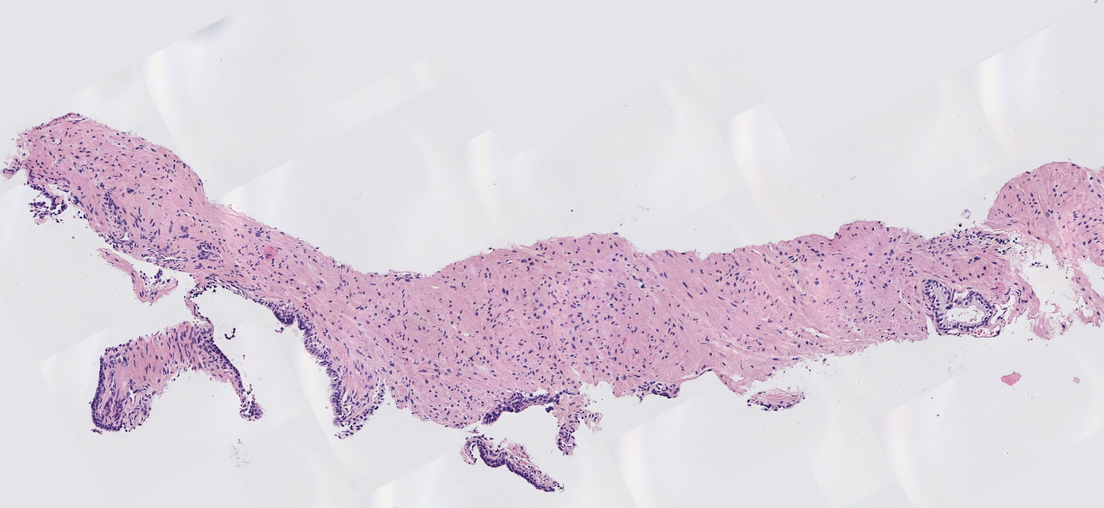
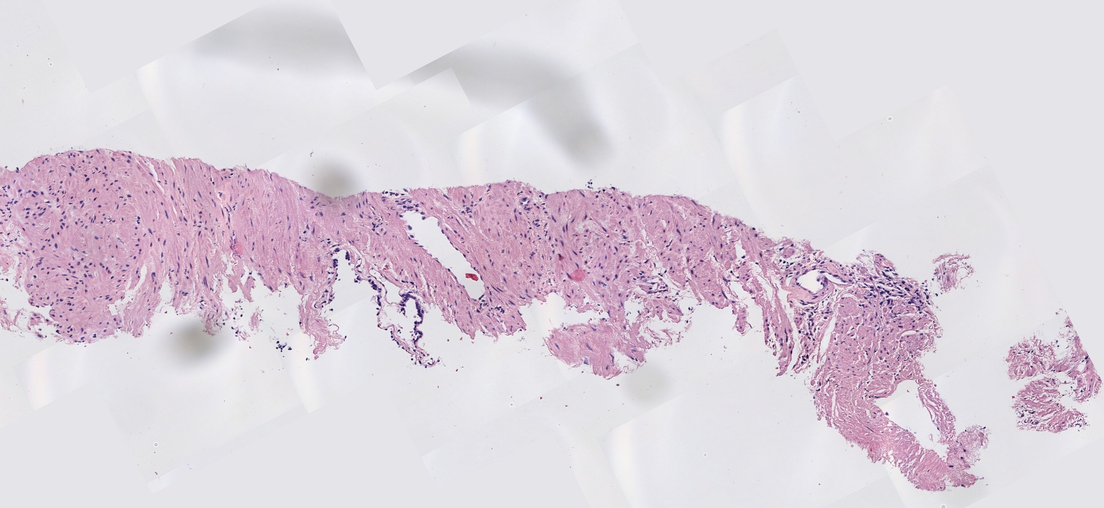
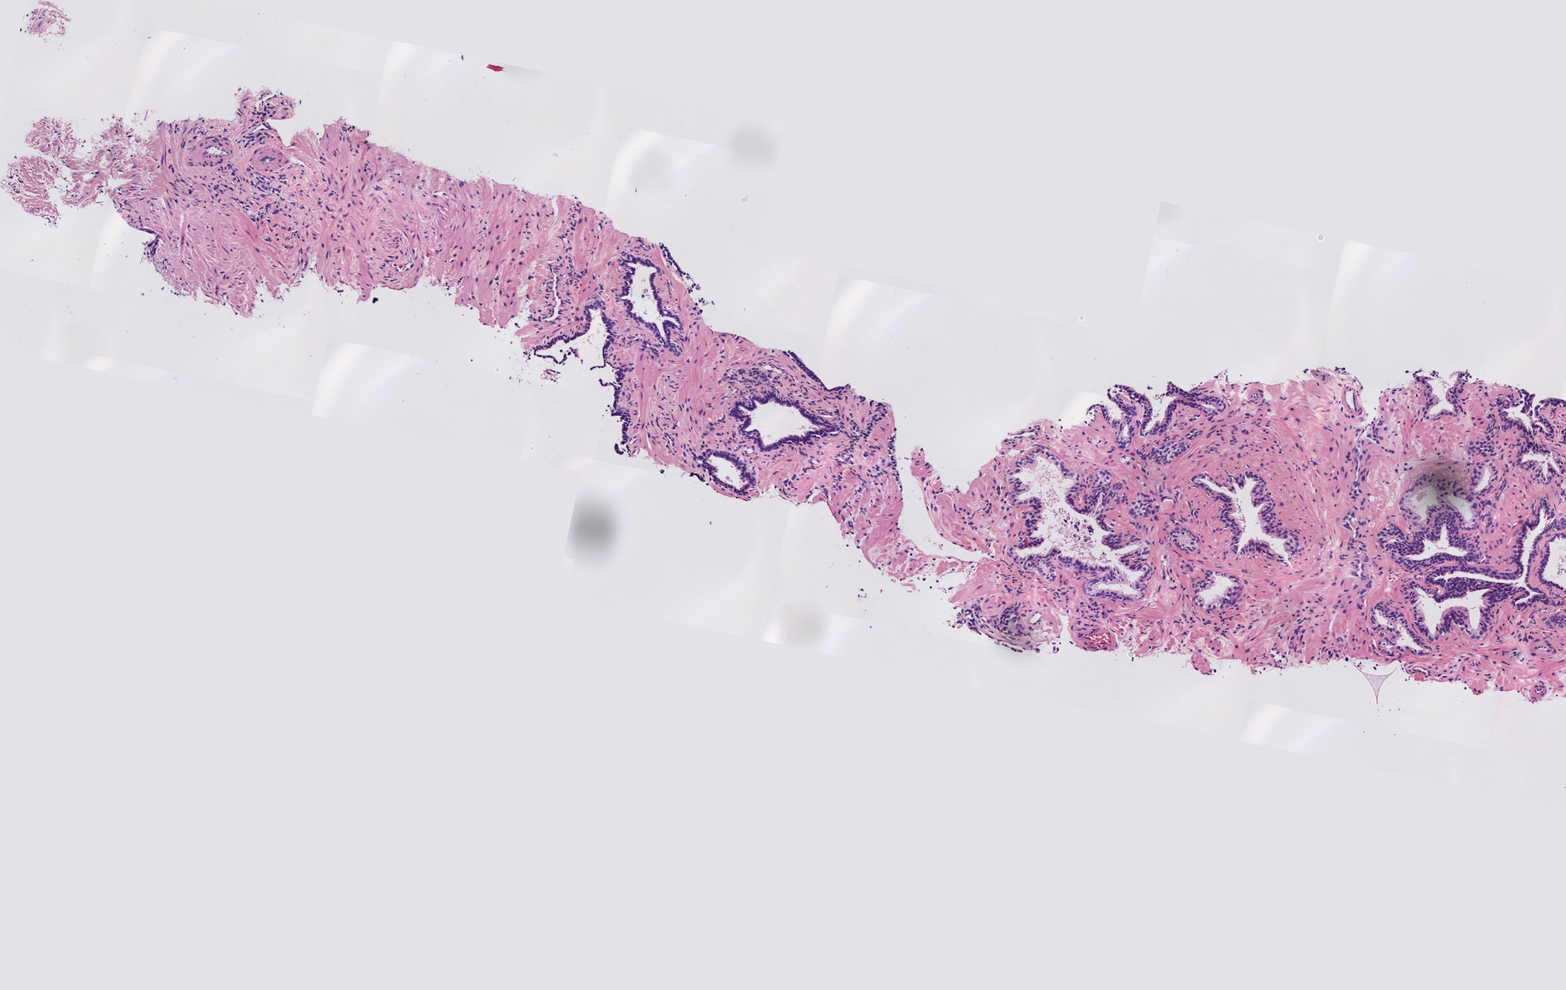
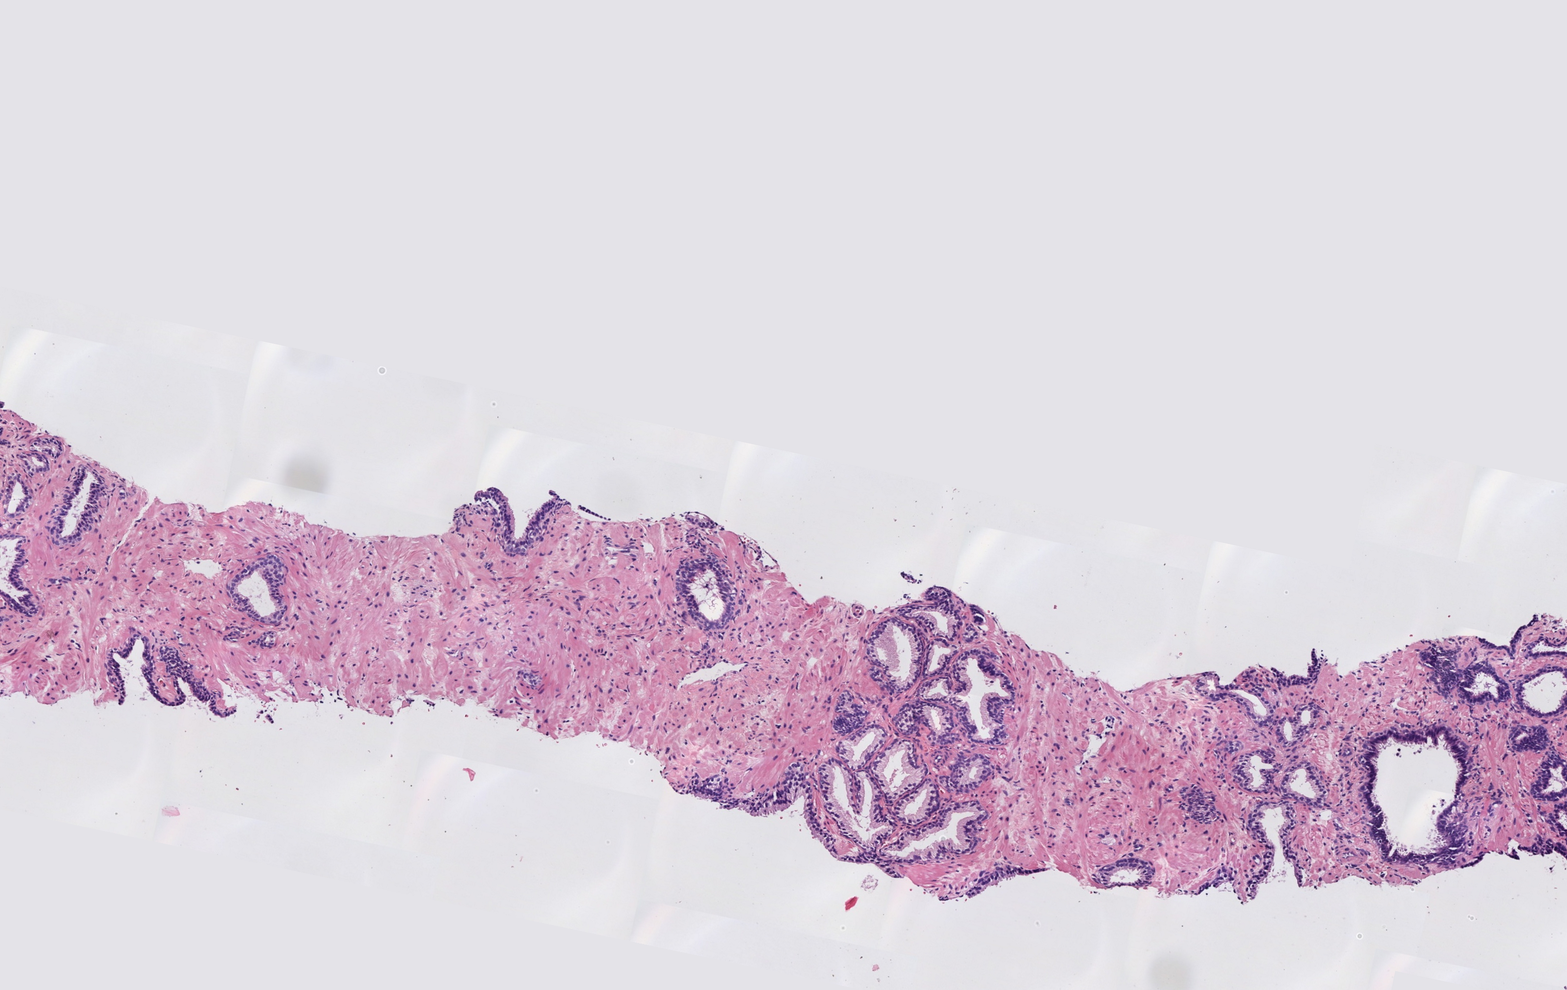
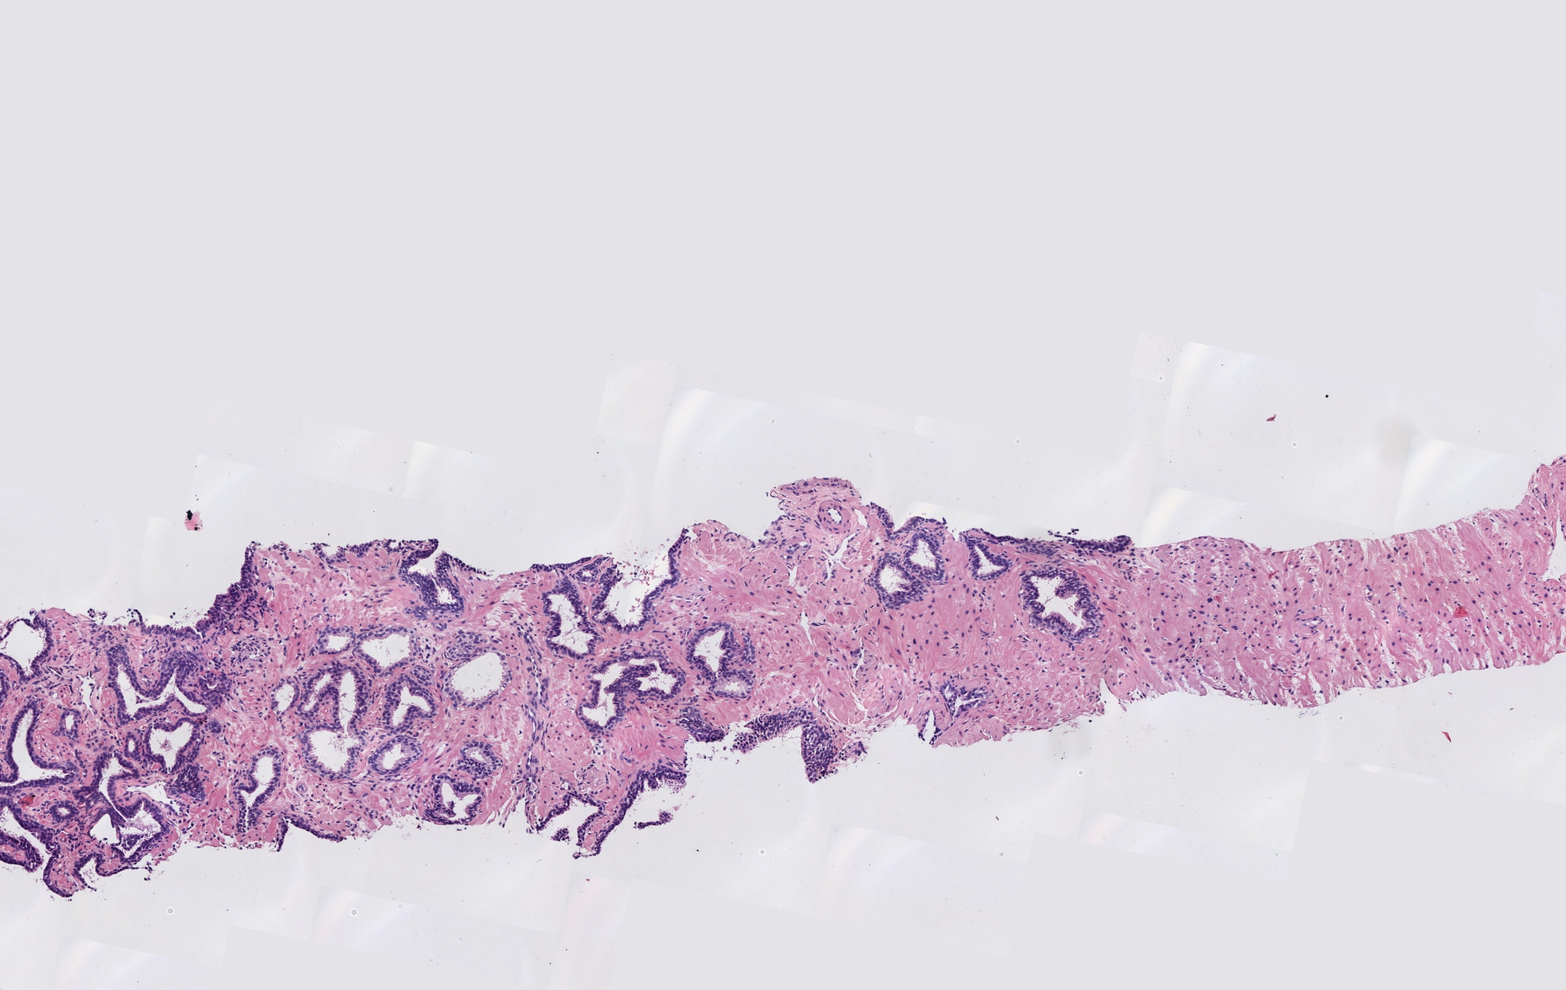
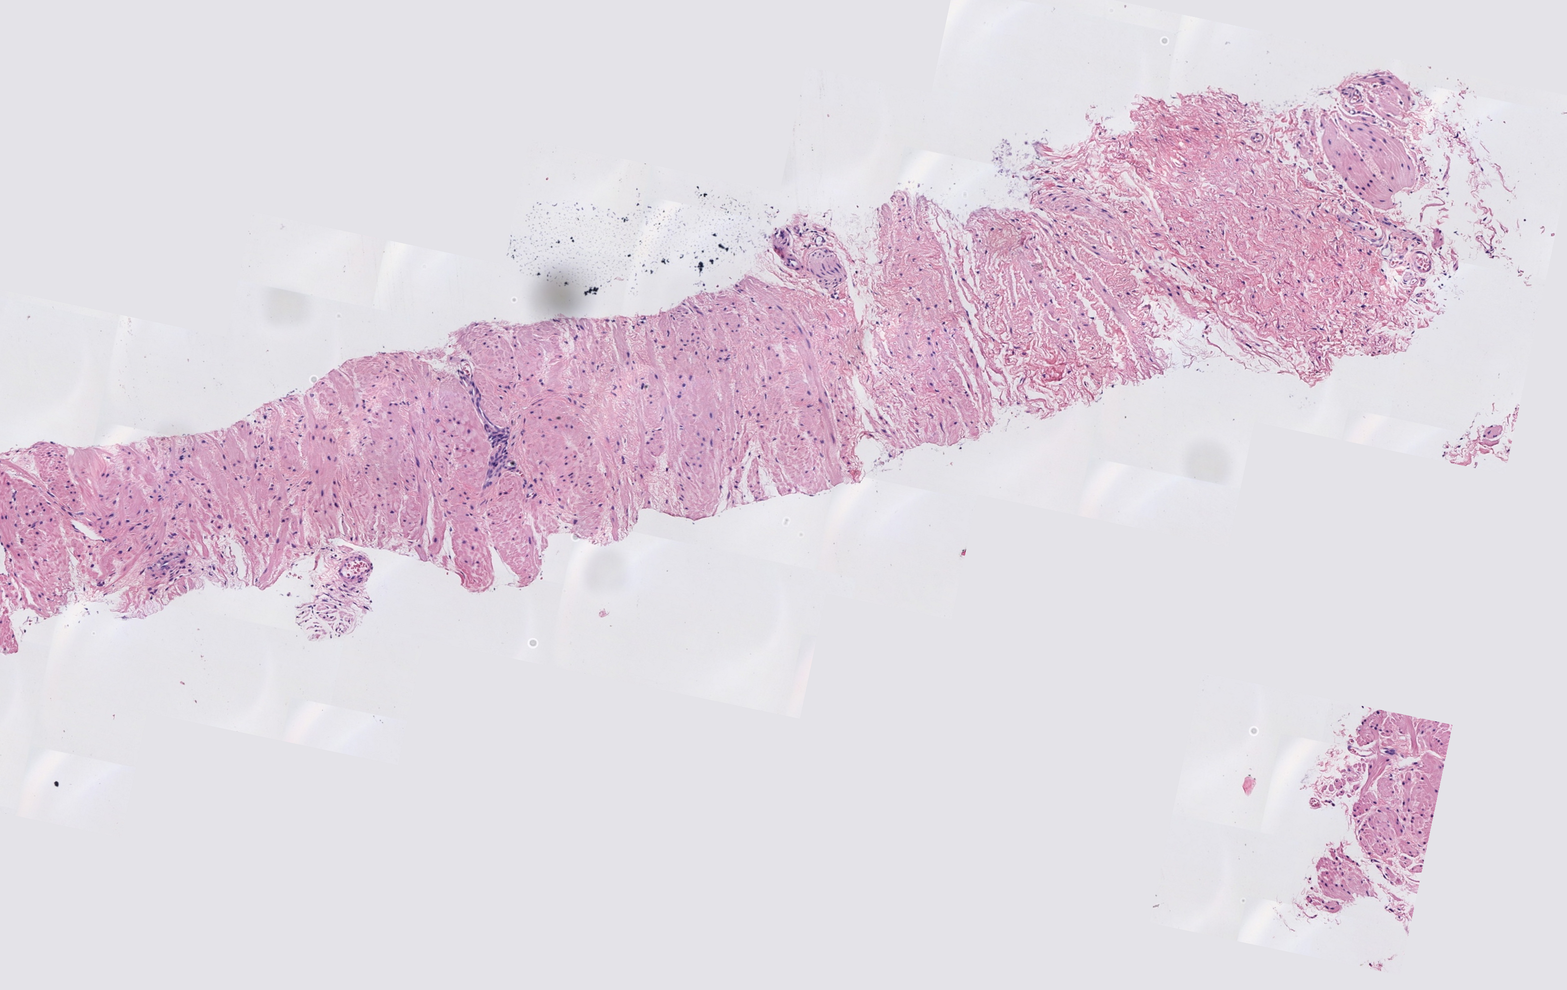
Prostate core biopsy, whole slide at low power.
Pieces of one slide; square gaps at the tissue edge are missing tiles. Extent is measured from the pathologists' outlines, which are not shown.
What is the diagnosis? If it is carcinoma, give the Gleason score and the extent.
Diagnosis: benign prostatic tissue, negative for malignancy.